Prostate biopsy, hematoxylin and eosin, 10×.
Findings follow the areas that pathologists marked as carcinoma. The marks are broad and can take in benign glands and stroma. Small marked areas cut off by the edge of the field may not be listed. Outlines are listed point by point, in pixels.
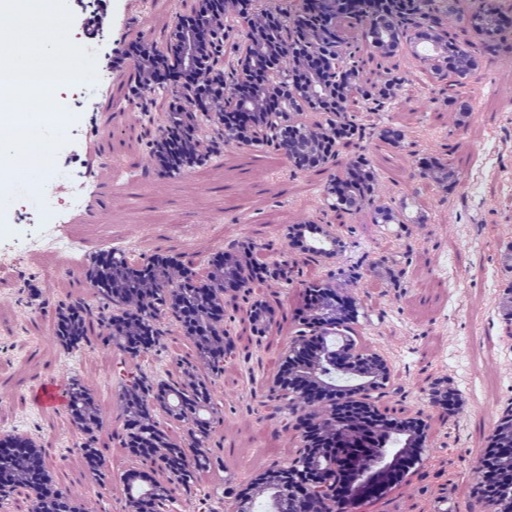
Diagnosis: adenocarcinoma of the prostate
Gleason pattern 4: about 25% of the tissue
No cribriform glands.
Pattern 4:
249,234 193,227 54,259 44,333 0,377 0,502 22,492 32,511 198,511 228,457 240,308 264,268